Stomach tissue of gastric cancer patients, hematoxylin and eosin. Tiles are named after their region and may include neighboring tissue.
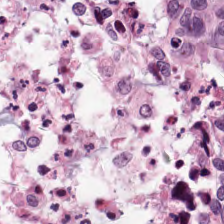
Region of debris.
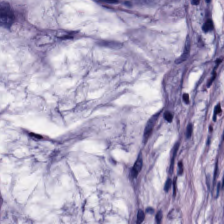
Region of mucin.
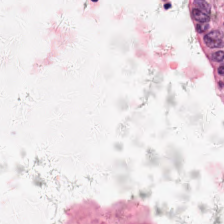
Region of mucin.
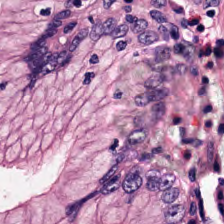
Region of normal gastric mucosa.